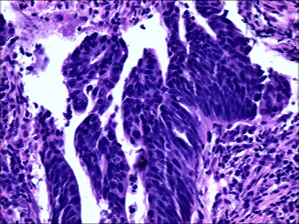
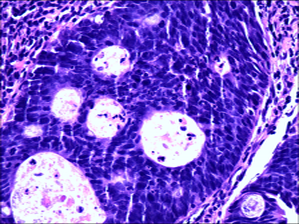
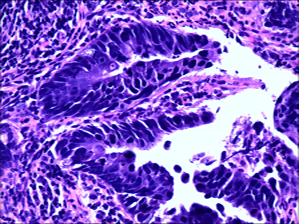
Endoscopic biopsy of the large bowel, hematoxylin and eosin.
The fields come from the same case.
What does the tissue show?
Adenocarcinoma.